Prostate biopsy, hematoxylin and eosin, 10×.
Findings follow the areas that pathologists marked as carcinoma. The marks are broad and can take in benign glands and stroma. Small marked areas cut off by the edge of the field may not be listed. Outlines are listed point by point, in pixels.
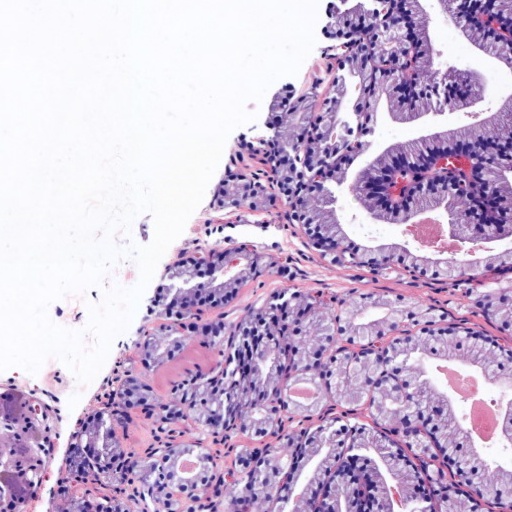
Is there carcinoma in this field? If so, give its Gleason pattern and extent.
Yes: prostatic adenocarcinoma, Gleason pattern 4.
Pattern 4 in about 55% of the tissue.
Cribriform pattern: absent.
Pattern 4:
56,510 511,511 511,465 482,455 511,449 511,353 492,327 511,346 511,269 481,311 245,249 176,254